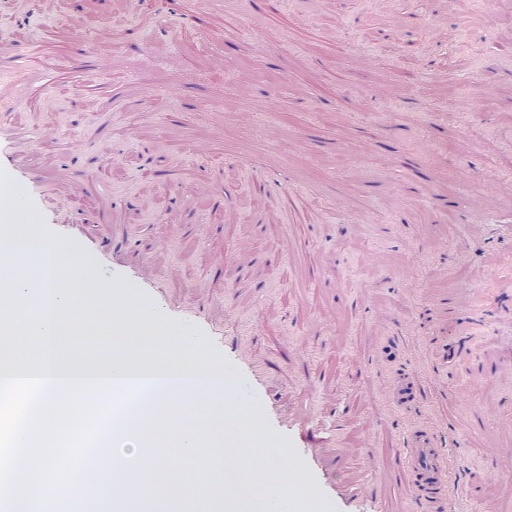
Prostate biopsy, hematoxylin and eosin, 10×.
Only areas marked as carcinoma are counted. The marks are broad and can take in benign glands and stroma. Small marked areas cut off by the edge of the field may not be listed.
Benign prostatic tissue; no carcinoma.